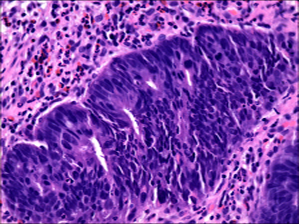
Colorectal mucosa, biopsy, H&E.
The findings are those of colorectal adenocarcinoma.